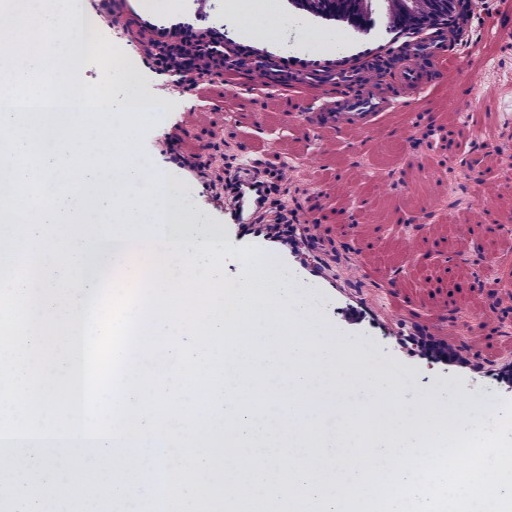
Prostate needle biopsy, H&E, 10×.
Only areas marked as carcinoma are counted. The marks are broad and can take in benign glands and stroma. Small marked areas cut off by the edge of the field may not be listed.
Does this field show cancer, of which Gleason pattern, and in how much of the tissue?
Benign prostatic tissue; no carcinoma.